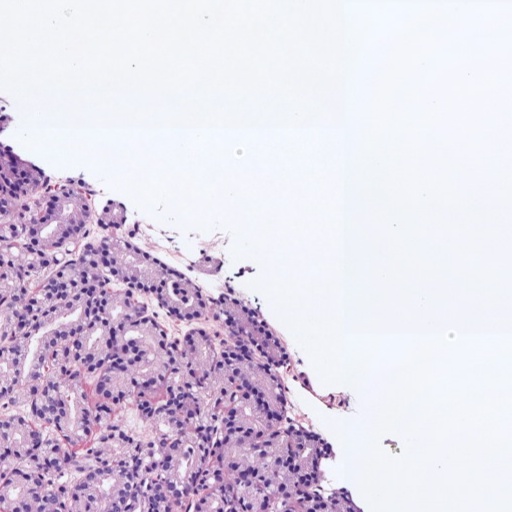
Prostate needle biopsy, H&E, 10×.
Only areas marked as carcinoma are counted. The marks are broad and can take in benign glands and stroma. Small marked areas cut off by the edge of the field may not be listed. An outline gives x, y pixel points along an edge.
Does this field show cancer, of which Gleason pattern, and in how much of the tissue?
Yes: prostatic adenocarcinoma, Gleason pattern 4.
Pattern 4 in nearly all of the tissue.
Cribriform pattern: absent.
Pattern 4:
(0, 93) (0, 511) (307, 511) (334, 444) (297, 395) (334, 400) (197, 251) (21, 155)